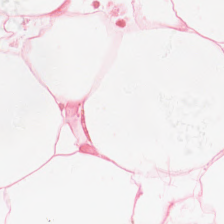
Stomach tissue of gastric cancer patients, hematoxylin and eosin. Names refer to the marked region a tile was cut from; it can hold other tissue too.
Tissue type: adipose tissue.
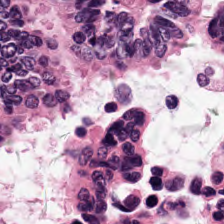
Tissue type: tumor epithelium.
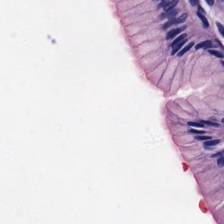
Tissue type: normal mucosa.
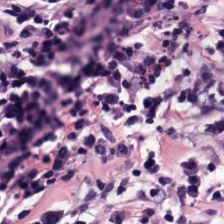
Tissue type: lymphocyte aggregate.